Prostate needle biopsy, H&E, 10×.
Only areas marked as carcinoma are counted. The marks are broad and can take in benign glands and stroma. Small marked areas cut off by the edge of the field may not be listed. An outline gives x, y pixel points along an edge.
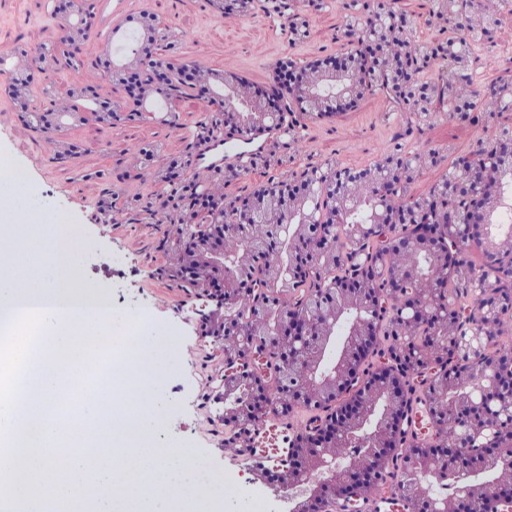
Adenocarcinoma of the prostate, Gleason pattern 4 in about 90% of the tissue.
Pattern 4:
103,0 0,0 0,89 11,88 21,124 43,87 81,54
111,20 35,137 160,133 127,245 196,322 232,462 285,511 511,511 511,62 489,79 511,0 189,0 284,25 267,80 157,44 148,12